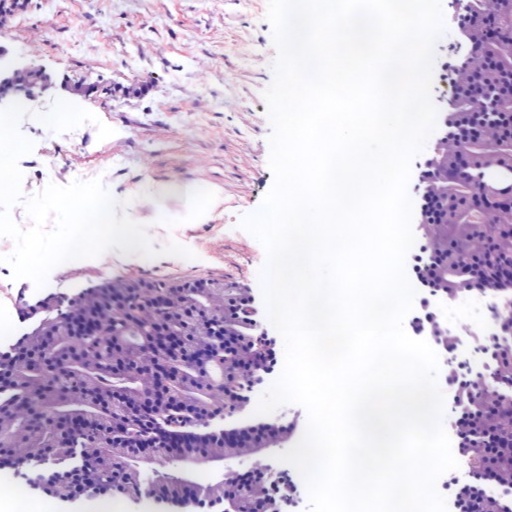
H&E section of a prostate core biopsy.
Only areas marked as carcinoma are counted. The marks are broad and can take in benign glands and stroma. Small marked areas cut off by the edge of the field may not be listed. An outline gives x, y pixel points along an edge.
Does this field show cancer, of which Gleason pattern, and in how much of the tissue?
Yes: prostatic adenocarcinoma, Gleason pattern 4.
Pattern 4 in about 15% of the tissue.
No cribriform glands.
Pattern 4:
(511, 0) (477, 0) (481, 35) (430, 191) (437, 282) (461, 294) (511, 283)
(505, 403) (501, 408) (497, 419) (485, 440) (481, 456) (485, 466) (497, 478) (505, 484) (508, 484) (511, 486) (511, 400)